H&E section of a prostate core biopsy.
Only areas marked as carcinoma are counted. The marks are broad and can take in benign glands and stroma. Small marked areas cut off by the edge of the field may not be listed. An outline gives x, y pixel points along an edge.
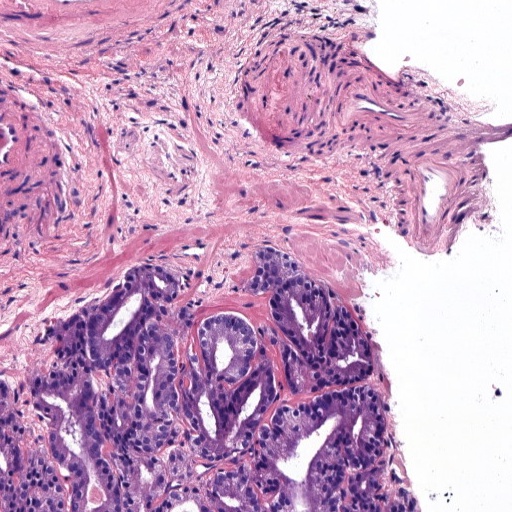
Prostatic adenocarcinoma, Gleason pattern 4 in about 35% and pattern 3 in under 5% of the tissue.
No cribriform glands.
Pattern 4:
(0, 382) (0, 503) (3, 511) (65, 511) (64, 487) (44, 449) (36, 447) (25, 469) (24, 427) (11, 408) (9, 393)
(368, 336) (344, 303) (299, 274) (299, 262) (257, 247) (239, 296) (264, 297) (274, 323) (254, 327) (230, 311) (203, 320) (205, 379) (191, 370) (180, 409) (177, 348) (160, 329) (180, 291) (175, 277) (132, 269) (39, 337) (41, 346) (55, 341) (53, 361) (29, 381) (28, 396) (70, 484) (69, 511) (211, 511) (193, 456) (166, 446) (180, 412) (210, 457) (242, 455) (263, 511) (409, 511) (382, 496) (391, 424) (370, 385)
Pattern 3:
(212, 478) (206, 495) (218, 511) (261, 511) (257, 494) (242, 474) (230, 471) (216, 474)